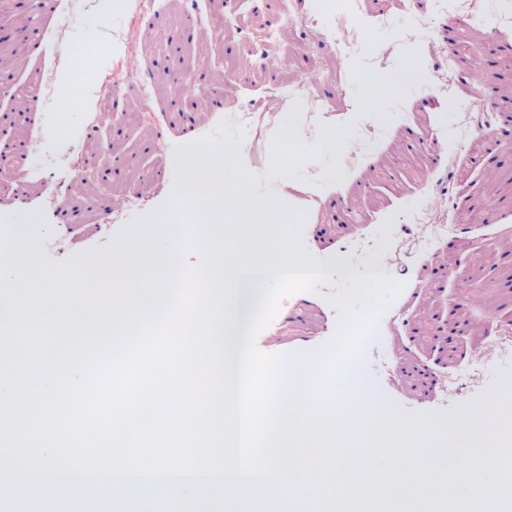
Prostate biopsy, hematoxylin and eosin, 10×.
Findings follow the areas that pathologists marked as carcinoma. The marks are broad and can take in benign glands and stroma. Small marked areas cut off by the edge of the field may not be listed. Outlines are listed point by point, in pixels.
Benign prostatic tissue; no carcinoma.